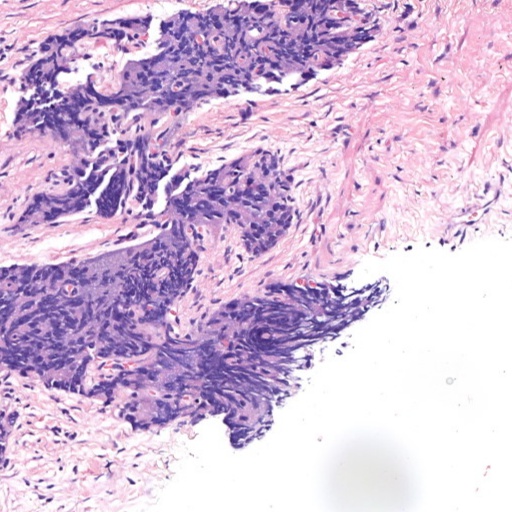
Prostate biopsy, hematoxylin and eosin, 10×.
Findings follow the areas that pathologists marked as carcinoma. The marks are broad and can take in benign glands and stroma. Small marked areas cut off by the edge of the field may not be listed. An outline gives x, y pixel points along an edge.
Adenocarcinoma, Gleason pattern 5 in about 50% of the tissue.
Pattern 5:
375,20 344,0 199,2 150,16 104,15 58,31 50,49 18,75 18,105 8,122 13,134 62,135 79,160 62,191 29,197 5,231 29,235 83,213 97,222 116,214 130,229 157,226 160,231 145,243 79,263 1,268 0,373 15,371 111,406 129,431 176,416 218,415 240,452 250,445 290,361 334,343 358,319 359,298 326,282 269,282 272,300 265,295 234,300 201,334 189,340 176,336 170,313 189,288 197,257 190,232 209,233 218,248 220,235 229,231 245,262 263,265 288,237 283,179 290,194 295,177 283,168 283,157 281,168 269,150 254,150 152,216 169,161 149,159 146,148 160,121 186,110 327,77 350,53 375,41